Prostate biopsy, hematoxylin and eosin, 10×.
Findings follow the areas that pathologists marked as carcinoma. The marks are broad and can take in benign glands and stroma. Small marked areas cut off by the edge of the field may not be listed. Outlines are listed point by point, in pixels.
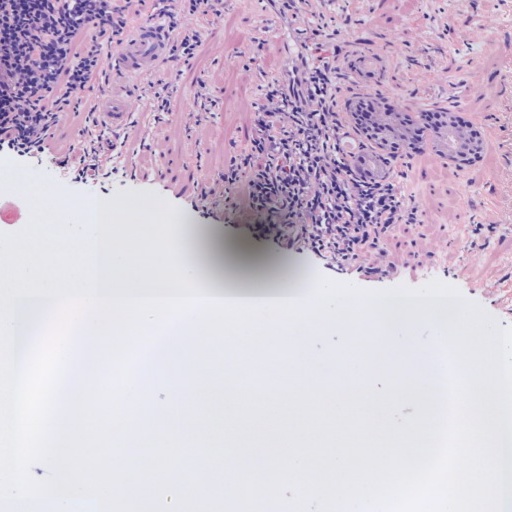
Adenocarcinoma of the prostate, Gleason pattern 3 in about 10% of the tissue.
Pattern 3:
262,0 276,32 314,63 333,95 347,106 351,121 363,139 386,151 419,149 428,154 448,155 465,178 511,193 511,168 486,153 471,123 452,103 417,91 402,76 376,72 359,79 339,64 320,31 291,0